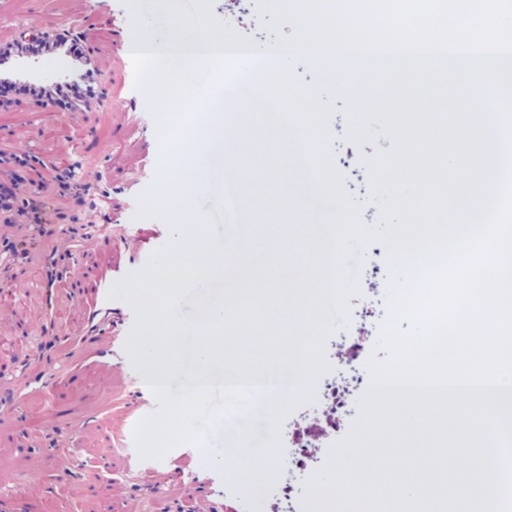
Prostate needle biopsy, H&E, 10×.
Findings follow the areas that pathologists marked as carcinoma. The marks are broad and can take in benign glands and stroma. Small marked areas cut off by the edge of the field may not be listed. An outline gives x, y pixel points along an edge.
Benign prostatic tissue; no carcinoma.